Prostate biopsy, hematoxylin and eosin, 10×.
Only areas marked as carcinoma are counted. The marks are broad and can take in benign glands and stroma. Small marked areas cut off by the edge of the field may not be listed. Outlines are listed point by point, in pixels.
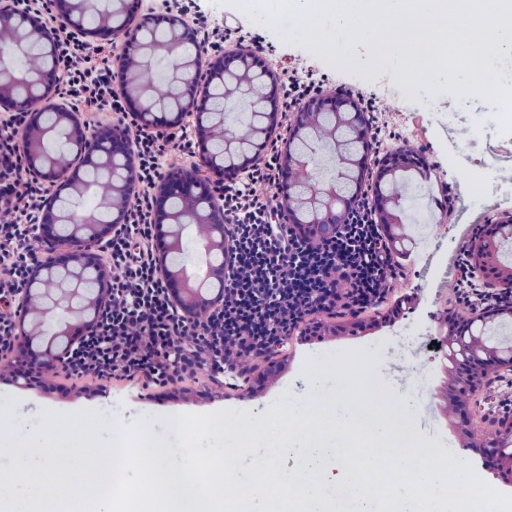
No carcinoma. Benign prostate.